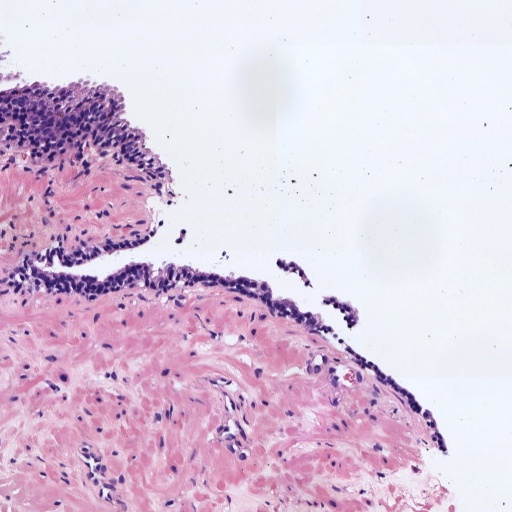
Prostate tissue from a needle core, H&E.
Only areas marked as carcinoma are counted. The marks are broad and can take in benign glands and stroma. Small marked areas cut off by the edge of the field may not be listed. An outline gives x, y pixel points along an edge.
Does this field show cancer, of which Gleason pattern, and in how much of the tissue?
Benign prostatic tissue; no carcinoma.